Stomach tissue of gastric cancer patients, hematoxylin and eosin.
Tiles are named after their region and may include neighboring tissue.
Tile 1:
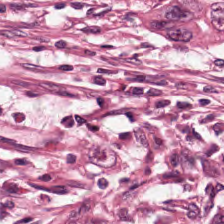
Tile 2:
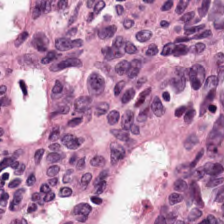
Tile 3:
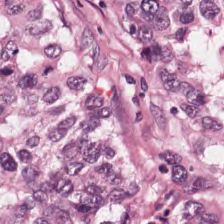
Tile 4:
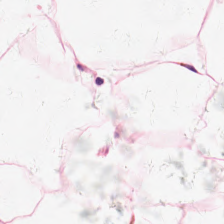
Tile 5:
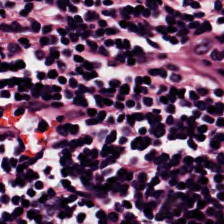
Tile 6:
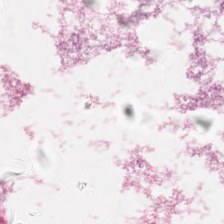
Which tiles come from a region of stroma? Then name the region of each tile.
Tile 1.
Tile 1: stroma.
Tile 2: tumor epithelium.
Tile 3: tumor epithelium.
Tile 4: adipose tissue.
Tile 5: lymphocyte aggregate.
Tile 6: mucus.